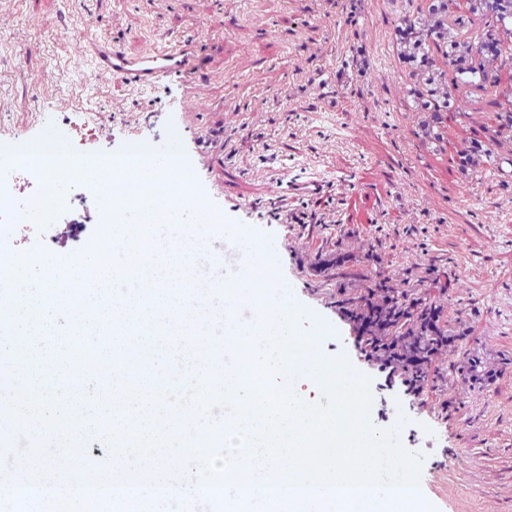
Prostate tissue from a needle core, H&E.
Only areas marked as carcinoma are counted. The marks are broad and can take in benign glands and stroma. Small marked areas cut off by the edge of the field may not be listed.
Diagnosis: adenocarcinoma
Gleason pattern 4: about 15% of the tissue